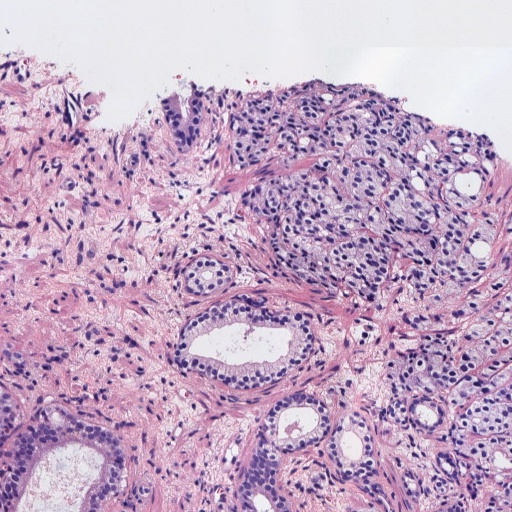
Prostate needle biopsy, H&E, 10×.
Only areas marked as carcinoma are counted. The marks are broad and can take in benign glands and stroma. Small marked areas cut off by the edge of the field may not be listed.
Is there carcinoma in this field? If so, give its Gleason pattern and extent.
Yes: adenocarcinoma of the prostate, Gleason pattern 4.
Pattern 4 in about 35% of the tissue.